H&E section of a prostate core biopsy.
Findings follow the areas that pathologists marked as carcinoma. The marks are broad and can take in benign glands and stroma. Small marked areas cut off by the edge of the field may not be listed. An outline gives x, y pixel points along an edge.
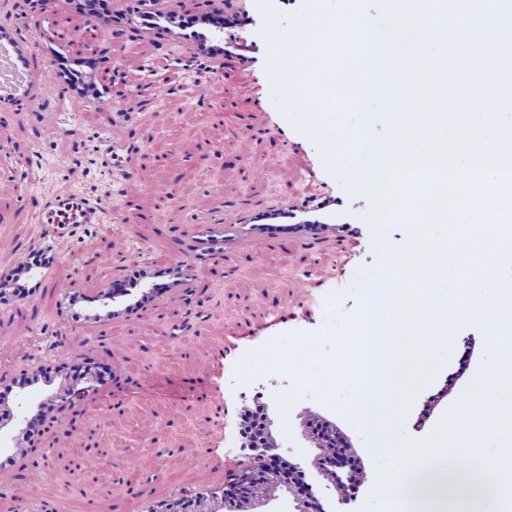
Benign prostatic tissue; no carcinoma.